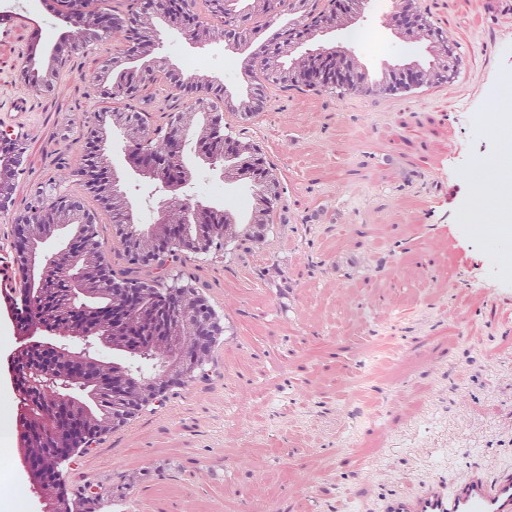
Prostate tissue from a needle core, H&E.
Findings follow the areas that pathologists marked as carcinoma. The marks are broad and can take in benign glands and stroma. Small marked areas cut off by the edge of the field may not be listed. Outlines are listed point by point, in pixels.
Diagnosis: prostatic adenocarcinoma
Gleason pattern 3: about 40% of the tissue
Pattern 3:
(411, 0) (388, 0) (378, 25) (405, 45) (421, 45) (422, 56) (384, 57) (377, 66) (342, 42) (344, 31) (368, 19) (372, 0) (39, 0) (63, 29) (44, 76) (35, 69) (41, 44) (36, 21) (14, 14) (32, 31) (24, 81) (27, 92) (42, 100) (56, 92) (71, 60) (106, 39) (125, 39) (90, 82) (77, 170) (120, 238) (115, 268) (107, 265) (92, 211) (77, 196) (15, 213) (24, 150) (15, 133) (0, 131) (0, 216) (15, 223) (12, 249) (0, 262) (18, 342) (9, 367) (40, 511) (67, 508) (65, 460) (131, 414) (176, 394) (213, 356) (219, 320) (201, 284) (187, 275) (136, 279) (133, 269) (160, 263) (174, 249) (213, 256) (218, 242) (227, 253) (264, 239) (278, 198) (275, 162) (257, 141) (227, 127) (231, 117) (252, 125) (264, 113) (261, 83) (309, 95) (411, 99) (445, 92) (465, 78) (466, 48)